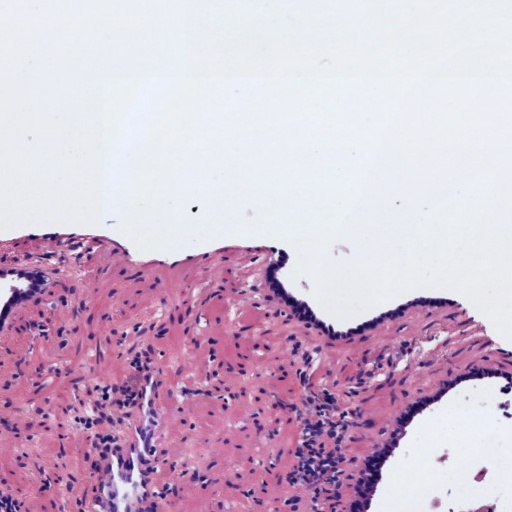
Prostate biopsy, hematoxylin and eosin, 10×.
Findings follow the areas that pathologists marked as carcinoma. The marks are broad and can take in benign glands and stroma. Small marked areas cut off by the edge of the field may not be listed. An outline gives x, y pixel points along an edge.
Benign prostatic tissue; no carcinoma.